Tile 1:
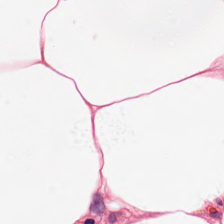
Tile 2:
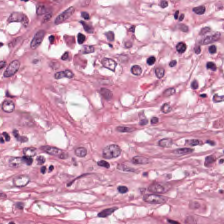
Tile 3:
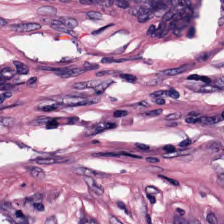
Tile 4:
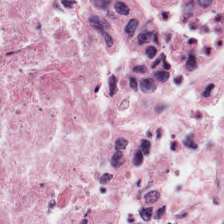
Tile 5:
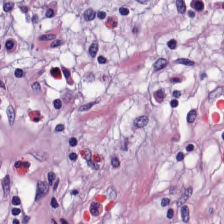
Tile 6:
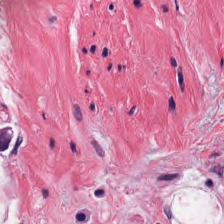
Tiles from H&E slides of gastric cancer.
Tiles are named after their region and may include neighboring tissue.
Tile 1: adipose tissue.
Tile 2: stroma.
Tile 3: stroma.
Tile 4: debris.
Tile 5: stroma.
Tile 6: muscle.